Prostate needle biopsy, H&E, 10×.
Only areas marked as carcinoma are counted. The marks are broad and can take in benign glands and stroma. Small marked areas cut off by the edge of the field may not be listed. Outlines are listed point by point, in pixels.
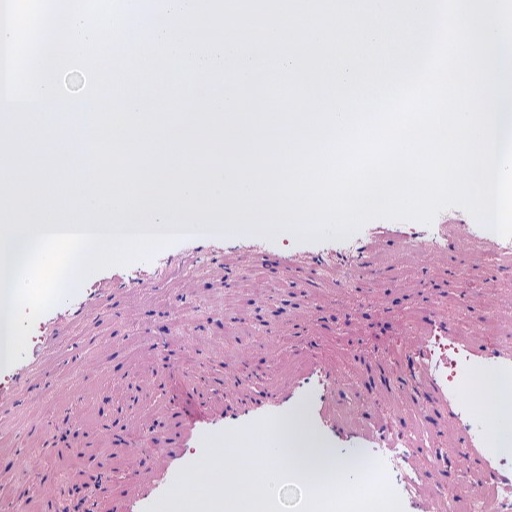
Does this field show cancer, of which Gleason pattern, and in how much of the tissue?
Benign prostatic tissue; no carcinoma.